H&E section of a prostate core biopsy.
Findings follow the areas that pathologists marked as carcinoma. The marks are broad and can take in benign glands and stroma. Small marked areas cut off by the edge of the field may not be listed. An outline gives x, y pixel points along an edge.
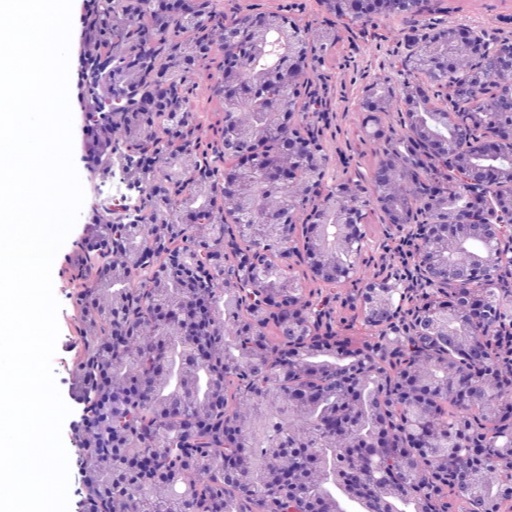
Prostatic adenocarcinoma, Gleason pattern 4 in nearly all of the tissue.
Pattern 4:
98,0 92,511 511,511 511,0